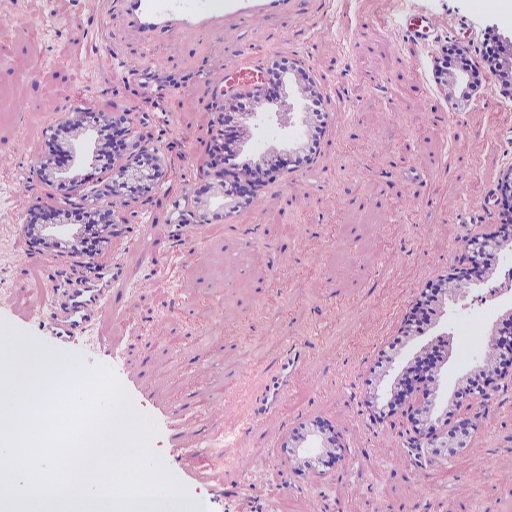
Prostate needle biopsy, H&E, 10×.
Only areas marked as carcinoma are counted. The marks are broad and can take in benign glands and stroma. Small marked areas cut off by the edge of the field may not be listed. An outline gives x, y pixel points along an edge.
Benign prostatic tissue; no carcinoma.